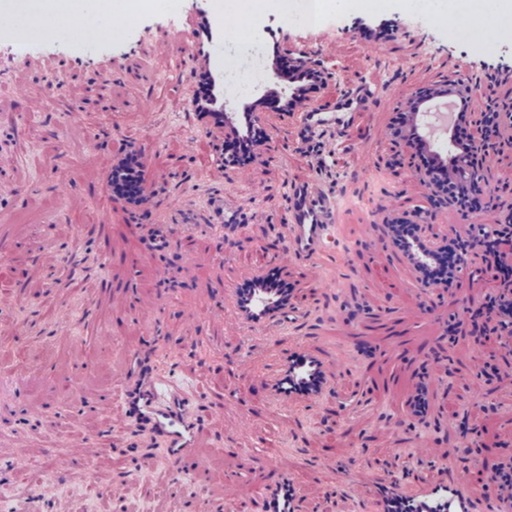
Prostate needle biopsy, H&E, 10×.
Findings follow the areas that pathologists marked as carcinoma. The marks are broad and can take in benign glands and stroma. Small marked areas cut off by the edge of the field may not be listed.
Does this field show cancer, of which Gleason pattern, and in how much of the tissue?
Benign prostatic tissue; no carcinoma.